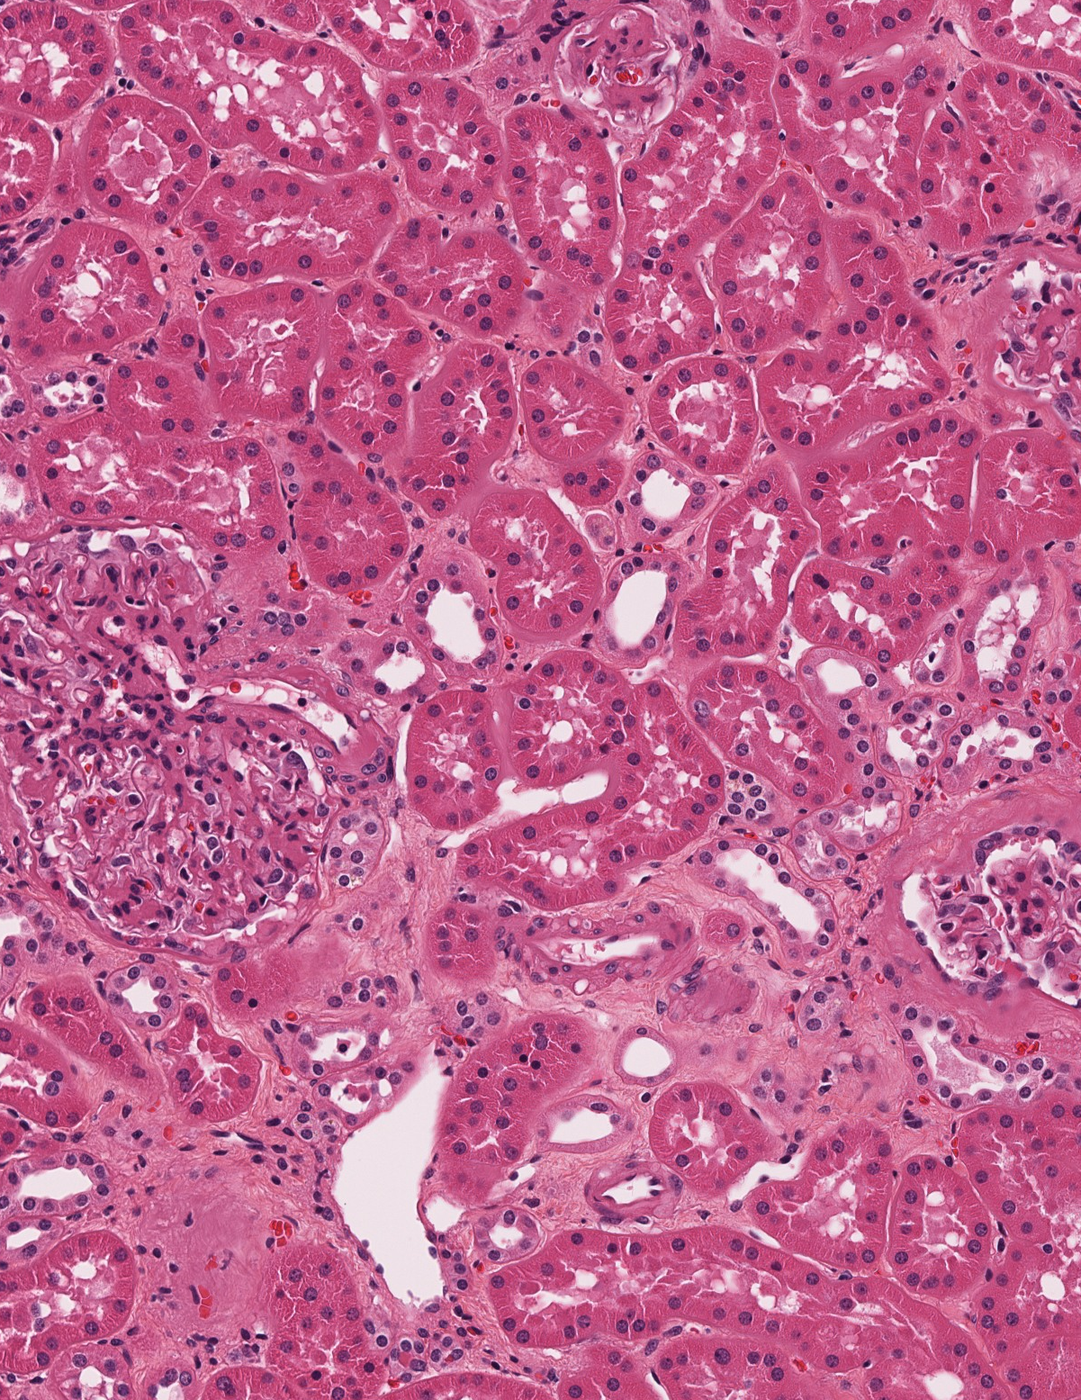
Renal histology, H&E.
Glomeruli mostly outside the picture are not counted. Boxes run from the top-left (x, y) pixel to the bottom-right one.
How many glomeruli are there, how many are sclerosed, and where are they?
2 glomeruli, none sclerosed.
Normal:
- (0, 524) to (193, 709) (cut by the edge)
- (1, 670) to (357, 959)